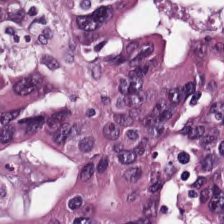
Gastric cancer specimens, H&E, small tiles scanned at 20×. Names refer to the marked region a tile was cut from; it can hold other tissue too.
Tissue type: tumor epithelium.
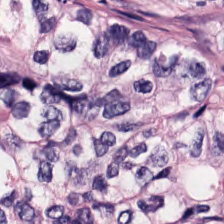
Tissue type: tumor epithelium.
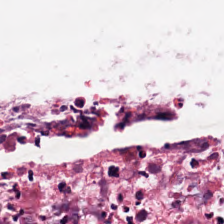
Tissue type: debris.
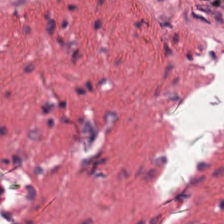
Tissue type: smooth muscle.
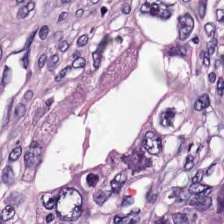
Tissue type: tumor epithelium.
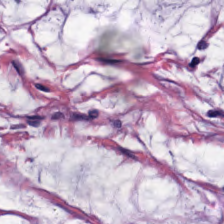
Tissue type: mucin.
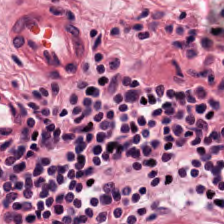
Tissue type: lymphocyte aggregate.
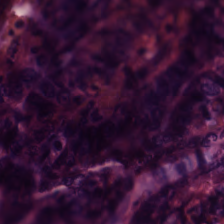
Tissue type: tumor epithelium.